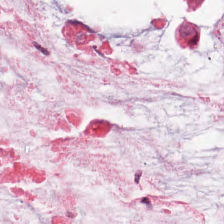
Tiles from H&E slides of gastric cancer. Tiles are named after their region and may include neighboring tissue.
Region of mucus.
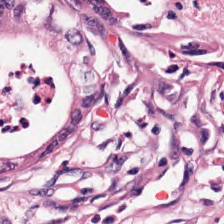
Region of stroma.
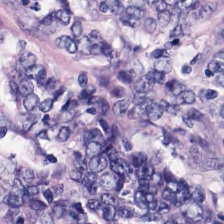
Region of tumor epithelium.
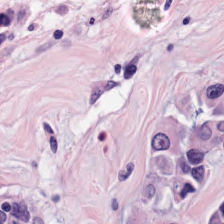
Region of stroma.